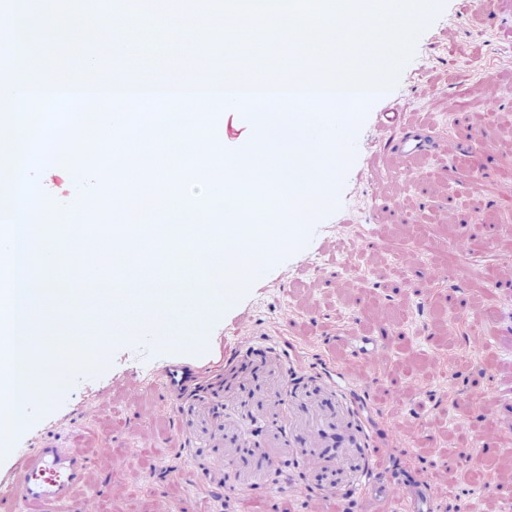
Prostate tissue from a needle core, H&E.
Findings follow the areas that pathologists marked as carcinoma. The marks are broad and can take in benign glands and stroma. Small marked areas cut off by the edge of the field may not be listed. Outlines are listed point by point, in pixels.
Benign prostatic tissue; no carcinoma.